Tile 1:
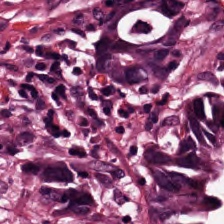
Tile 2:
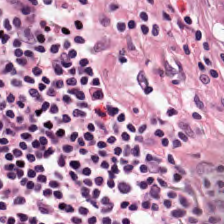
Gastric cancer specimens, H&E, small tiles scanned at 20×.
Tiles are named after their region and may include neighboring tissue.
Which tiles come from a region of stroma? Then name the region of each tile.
None of them.
Tile 1: tumor epithelium.
Tile 2: lymphocyte aggregate.